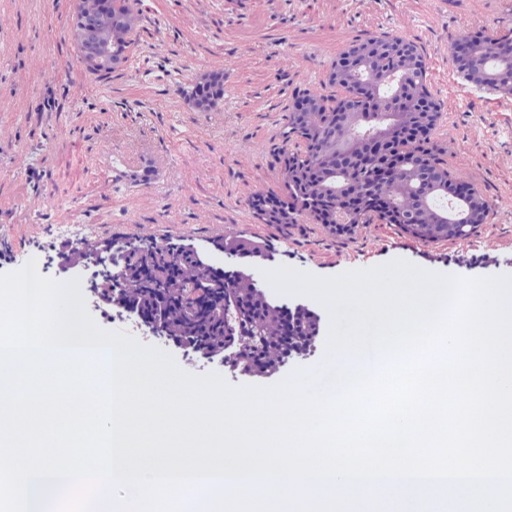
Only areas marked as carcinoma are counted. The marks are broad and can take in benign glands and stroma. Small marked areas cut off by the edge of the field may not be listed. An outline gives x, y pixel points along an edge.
Prostate tissue from a needle core, H&E.
Diagnosis: adenocarcinoma of the prostate
Gleason pattern 4: about 50% of the tissue
Cribriform glands are present.
Pattern 4:
(511, 0) (495, 21) (449, 31) (434, 46) (403, 19) (351, 37) (309, 86) (294, 86) (283, 124) (262, 153) (279, 180) (243, 197) (236, 230) (83, 237) (58, 250) (47, 270) (58, 277) (83, 272) (91, 310) (207, 367) (271, 379) (302, 361) (319, 339) (321, 314) (302, 301) (270, 300) (259, 284) (202, 255) (272, 264) (282, 257) (282, 238) (307, 221) (323, 222) (342, 241) (383, 222) (429, 252) (485, 239) (498, 222) (494, 181) (447, 132) (447, 91) (484, 97) (511, 119)
(71, 1) (64, 20) (68, 62) (80, 63) (101, 82) (118, 81) (116, 64) (126, 51) (134, 18) (129, 5) (135, 0)
(228, 70) (219, 69) (207, 74) (203, 80) (181, 84) (180, 89) (172, 93) (168, 98) (155, 98) (153, 101) (158, 105) (155, 117) (165, 118) (174, 103) (186, 105) (195, 112) (210, 112) (218, 105) (220, 96) (227, 84)